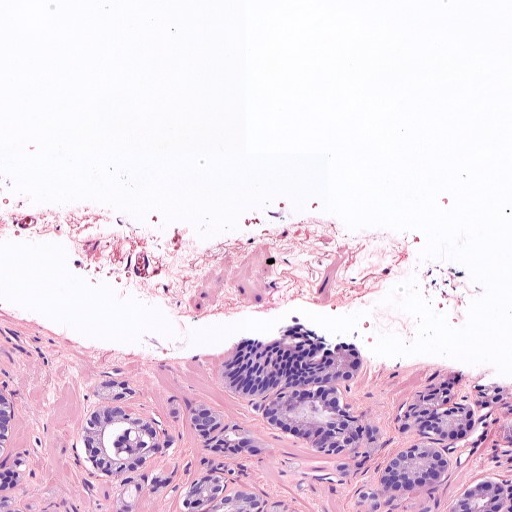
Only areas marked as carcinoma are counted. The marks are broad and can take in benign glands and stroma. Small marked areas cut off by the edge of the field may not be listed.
Prostate needle biopsy, H&E, 10×.
Adenocarcinoma, Gleason pattern 4 in about 5% of the tissue.